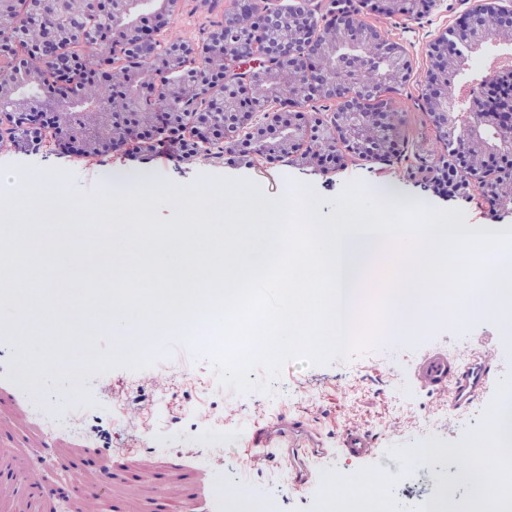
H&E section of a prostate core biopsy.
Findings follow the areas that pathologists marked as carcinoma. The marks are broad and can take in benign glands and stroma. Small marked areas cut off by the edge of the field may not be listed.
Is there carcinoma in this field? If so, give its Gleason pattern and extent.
Yes: adenocarcinoma, Gleason pattern 4.
Pattern 4 in about 65% of the tissue.
No cribriform glands.